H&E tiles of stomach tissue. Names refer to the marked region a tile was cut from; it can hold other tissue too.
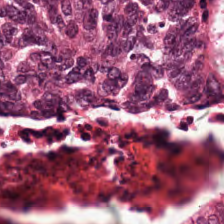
Region of tumor epithelium.
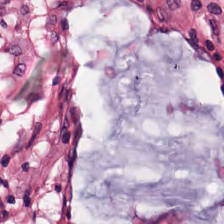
Region of mucus.